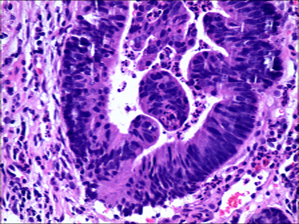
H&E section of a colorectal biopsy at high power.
Impression: colorectal adenocarcinoma.